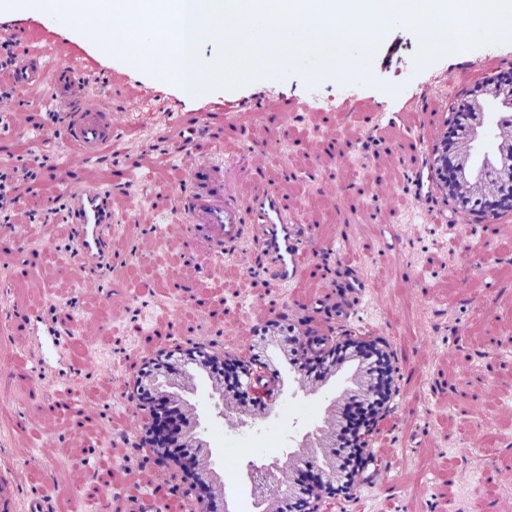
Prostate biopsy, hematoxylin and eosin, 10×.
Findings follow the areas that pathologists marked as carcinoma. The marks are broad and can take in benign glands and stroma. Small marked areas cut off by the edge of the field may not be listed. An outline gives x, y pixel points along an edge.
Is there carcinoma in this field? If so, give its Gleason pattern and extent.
No carcinoma. Benign prostate.